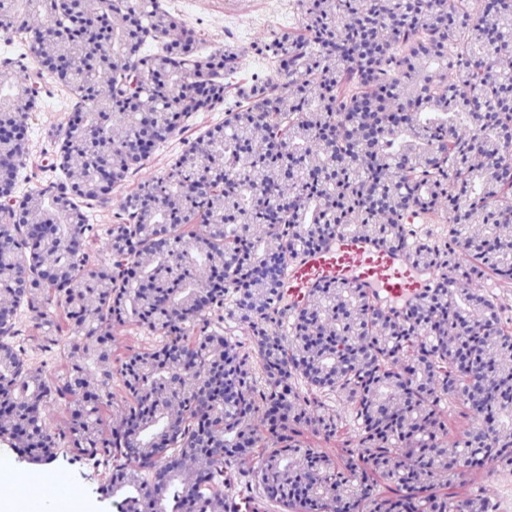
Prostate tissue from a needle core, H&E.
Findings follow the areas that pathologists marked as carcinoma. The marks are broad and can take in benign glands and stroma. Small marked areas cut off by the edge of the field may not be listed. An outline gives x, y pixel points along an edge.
Diagnosis: prostatic adenocarcinoma
Gleason pattern 4: nearly all of the tissue
Pattern 4:
0,0 0,444 187,511 511,511 511,0